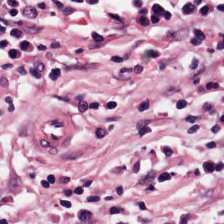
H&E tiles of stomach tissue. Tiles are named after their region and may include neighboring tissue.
Stroma.